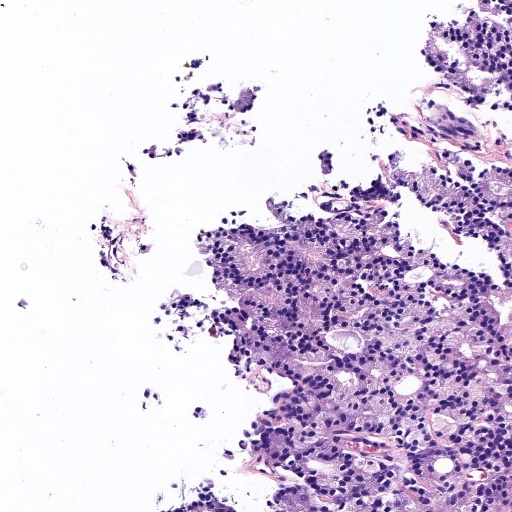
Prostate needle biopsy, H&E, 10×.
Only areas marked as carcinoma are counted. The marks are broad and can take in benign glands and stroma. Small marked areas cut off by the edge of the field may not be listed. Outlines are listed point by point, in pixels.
Prostatic adenocarcinoma, Gleason pattern 4 in about 55% of the tissue.
There is a cribriform component.
Pattern 4:
255,232 235,299 300,378 283,435 312,478 281,511 511,511 511,291 420,263 370,211